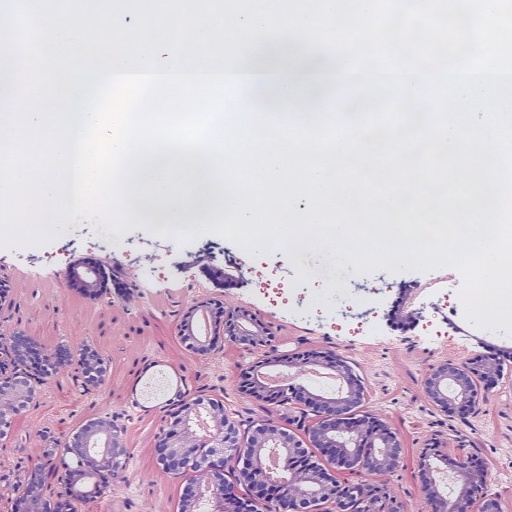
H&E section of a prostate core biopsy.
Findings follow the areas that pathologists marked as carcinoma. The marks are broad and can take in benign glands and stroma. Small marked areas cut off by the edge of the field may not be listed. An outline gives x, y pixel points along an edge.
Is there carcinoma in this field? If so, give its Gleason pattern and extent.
Yes: adenocarcinoma of the prostate, Gleason pattern 3.
Pattern 3 in about 75% of the tissue.
Pattern 3:
0,265 0,511 511,511 511,390 438,347 68,332